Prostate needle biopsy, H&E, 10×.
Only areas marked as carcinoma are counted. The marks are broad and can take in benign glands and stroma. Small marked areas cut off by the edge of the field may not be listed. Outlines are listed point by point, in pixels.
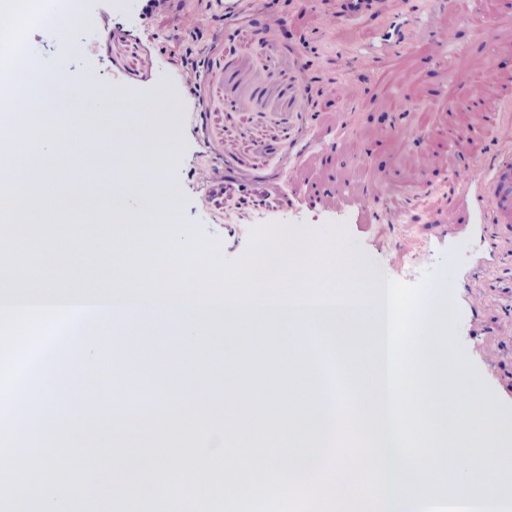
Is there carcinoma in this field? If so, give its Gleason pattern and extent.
Benign prostatic tissue; no carcinoma.